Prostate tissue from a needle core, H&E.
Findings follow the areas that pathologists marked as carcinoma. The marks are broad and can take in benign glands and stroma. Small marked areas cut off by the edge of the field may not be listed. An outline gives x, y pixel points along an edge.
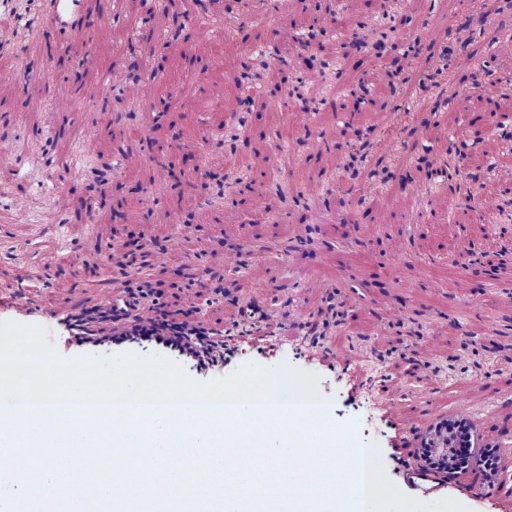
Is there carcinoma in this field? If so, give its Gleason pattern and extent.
No carcinoma. Benign prostate.